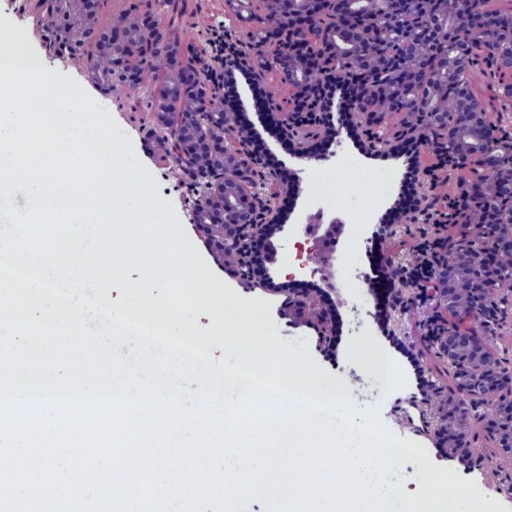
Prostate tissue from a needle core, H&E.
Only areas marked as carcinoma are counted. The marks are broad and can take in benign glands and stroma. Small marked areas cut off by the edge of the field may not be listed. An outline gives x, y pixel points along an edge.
Diagnosis: prostatic adenocarcinoma
Gleason pattern 4: about 45% of the tissue
Cribriform pattern: absent.
Pattern 4:
(216, 0) (244, 71) (270, 90) (287, 133) (308, 138) (333, 121) (337, 80) (353, 58) (371, 134) (403, 139) (431, 128) (431, 162) (469, 182) (435, 190) (410, 213) (395, 304) (406, 340) (441, 377) (449, 452) (465, 471) (508, 484) (511, 189) (468, 183) (511, 184) (511, 0)